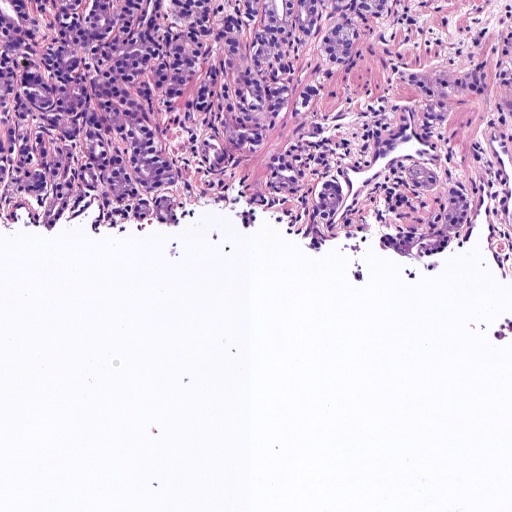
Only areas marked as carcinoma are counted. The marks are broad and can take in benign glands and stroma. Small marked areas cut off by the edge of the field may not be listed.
Prostate tissue from a needle core, H&E.
Diagnosis: prostatic adenocarcinoma
Gleason pattern 4: about 50% of the tissue